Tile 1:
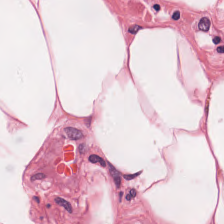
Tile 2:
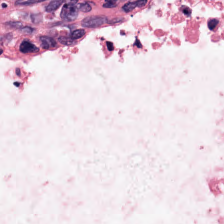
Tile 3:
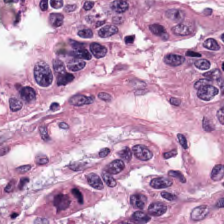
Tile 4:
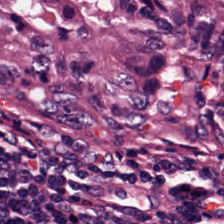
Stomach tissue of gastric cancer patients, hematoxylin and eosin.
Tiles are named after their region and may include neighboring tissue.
Tile 1: adipose tissue.
Tile 2: mucin.
Tile 3: tumor epithelium.
Tile 4: tumor epithelium.